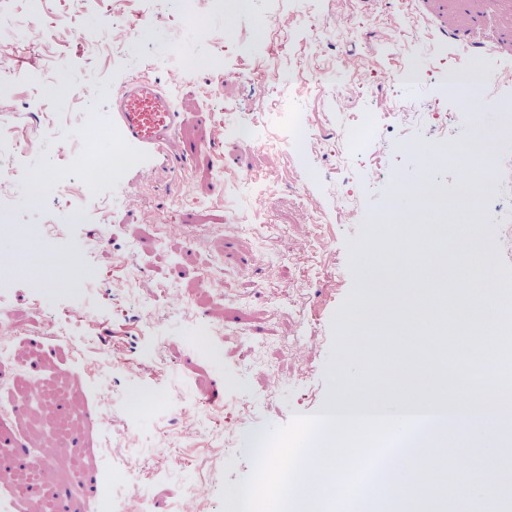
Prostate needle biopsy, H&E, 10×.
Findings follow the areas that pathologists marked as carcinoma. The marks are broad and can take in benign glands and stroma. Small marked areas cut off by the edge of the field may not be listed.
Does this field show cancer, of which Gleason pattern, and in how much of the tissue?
Benign prostatic tissue; no carcinoma.